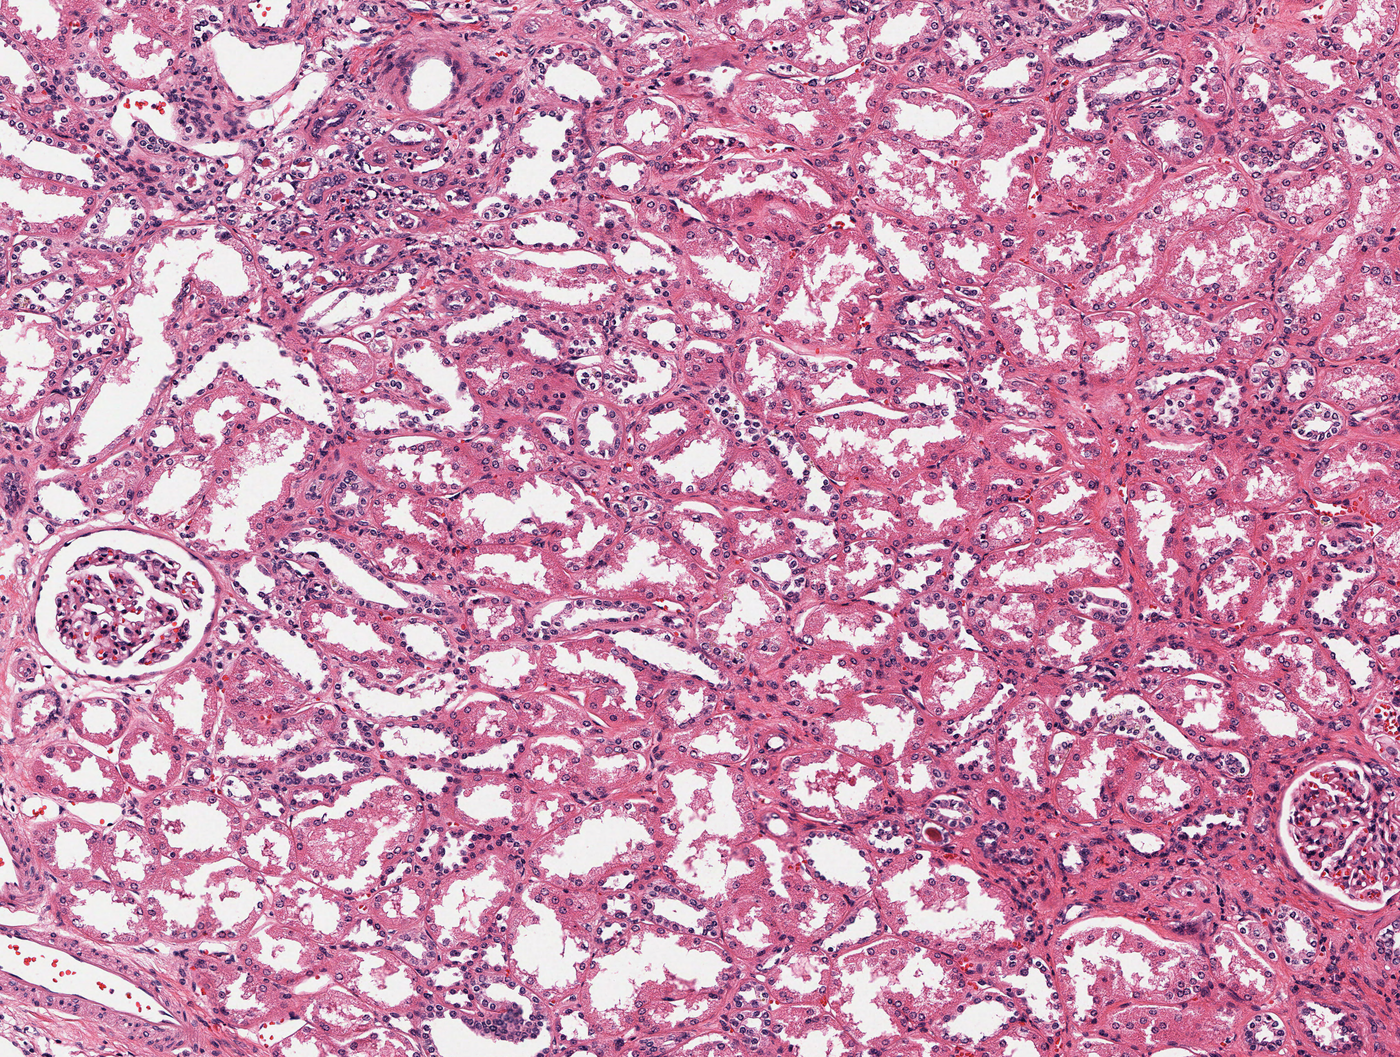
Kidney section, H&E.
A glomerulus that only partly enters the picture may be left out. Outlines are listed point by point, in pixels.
Non-sclerosed glomerulus: (203, 551) (171, 531) (139, 522) (78, 529) (51, 557) (36, 588) (32, 626) (45, 656) (76, 678) (109, 684) (182, 674) (208, 649) (223, 617) (224, 580)
Non-sclerosed glomerulus: (1311, 751) (1284, 777) (1271, 811) (1274, 851) (1287, 878) (1320, 908) (1356, 923) (1399, 907) (1399, 775) (1354, 751) (cut by the edge)
2 glomeruli, none sclerotic.